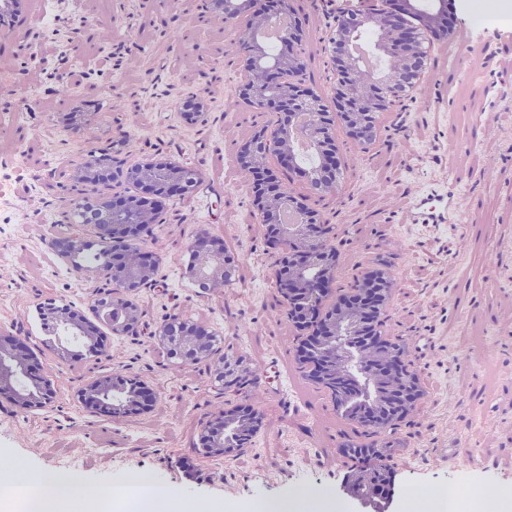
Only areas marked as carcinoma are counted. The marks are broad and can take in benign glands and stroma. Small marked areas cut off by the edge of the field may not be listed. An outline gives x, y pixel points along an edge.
Prostate tissue from a needle core, H&E.
Diagnosis: adenocarcinoma of the prostate
Gleason pattern 3: about 50% of the tissue
Pattern 3:
213,0 210,20 227,32 245,31 237,47 245,61 239,72 156,102 85,102 62,110 62,127 79,147 66,180 89,190 56,203 47,228 33,238 43,259 82,283 80,301 31,301 0,313 0,410 14,418 52,414 50,365 57,364 69,374 69,403 92,418 130,423 151,409 151,378 169,369 197,383 191,450 227,468 258,458 269,415 252,394 265,380 267,364 248,345 227,340 208,318 239,264 233,240 220,229 199,232 166,262 149,241 175,207 199,199 218,176 174,157 140,156 151,140 203,138 216,104 228,98 258,118 243,146 246,178 256,189 250,216 294,372 342,432 324,444 326,460 342,475 340,492 357,511 391,511 397,451 425,404 418,355 387,312 400,240 383,238 335,298 340,240 332,194 338,160 357,163 370,153 372,141 404,111 425,57 446,49 460,32 452,3